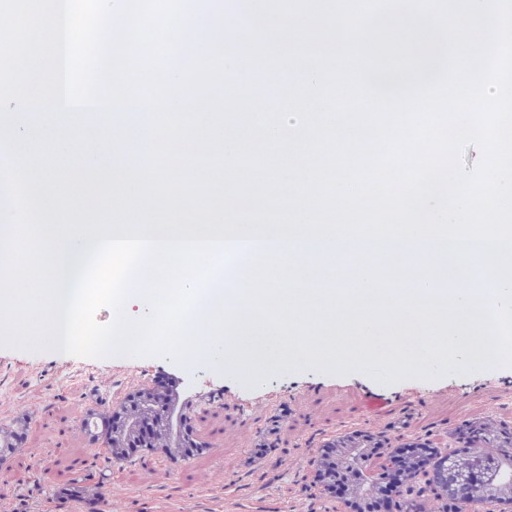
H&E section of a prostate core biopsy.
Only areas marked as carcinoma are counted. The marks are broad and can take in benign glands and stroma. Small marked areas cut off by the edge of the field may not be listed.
Adenocarcinoma of the prostate, Gleason pattern 4 in about 50% of the tissue.
No cribriform glands.